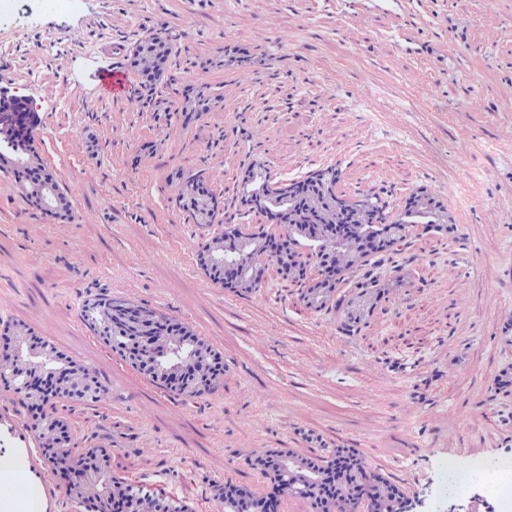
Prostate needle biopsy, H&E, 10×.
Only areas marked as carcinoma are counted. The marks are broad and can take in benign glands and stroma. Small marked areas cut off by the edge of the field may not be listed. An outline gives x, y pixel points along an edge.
Diagnosis: adenocarcinoma
Gleason pattern 4: about 45% of the tissue
Gleason pattern 5: under 5% of the tissue
Pattern 4:
0,304 0,459 9,442 22,444 26,469 40,487 42,511 392,511 417,506 413,489 395,469 337,428 297,413 287,416 285,430 241,446 223,442 209,467 180,493 160,490 126,471 152,450 152,433 134,412 132,398 140,391 184,398 217,393 235,376 237,357 192,317 146,297 122,294 105,276 86,276 76,283 71,313 82,332 72,350 36,320
1,95 0,132 12,138 23,155 11,157 0,153 0,190 16,195 26,207 56,227 83,226 85,208 47,161 36,101 22,92
150,23 129,55 129,72 137,80 129,102 140,122 154,123 153,135 119,163 107,150 106,131 83,122 80,145 90,166 126,177 138,174 166,186 191,235 191,267 219,303 280,304 291,326 313,325 354,346 369,365 397,383 400,398 413,409 439,414 462,407 462,400 436,388 479,351 485,325 480,313 462,324 458,343 419,381 403,381 412,372 410,362 382,353 371,342 385,303 407,309 424,293 421,266 430,257 469,245 470,235 434,188 409,182 391,216 380,200 341,188 338,161 277,180 268,159 256,159 254,131 246,124 218,121 214,113 258,74 316,65 311,57 317,49 303,42 286,49 285,38 272,35 248,49 220,42 190,57 188,28 165,18
505,313 497,328 502,356 487,377 488,388 478,399 465,401 465,407 473,408 479,414 488,432 511,440 511,313
Pattern 5:
397,46 397,50 404,55 433,57 435,60 440,62 440,64 442,65 441,66 446,72 456,73 458,71 460,63 449,52 450,46 454,44 457,45 459,49 472,61 478,61 479,59 479,49 477,53 473,43 474,42 471,38 472,24 470,22 470,19 457,13 442,13 440,15 440,17 442,18 441,19 443,22 443,26 447,29 449,35 441,46 425,45 422,43 419,43 417,45